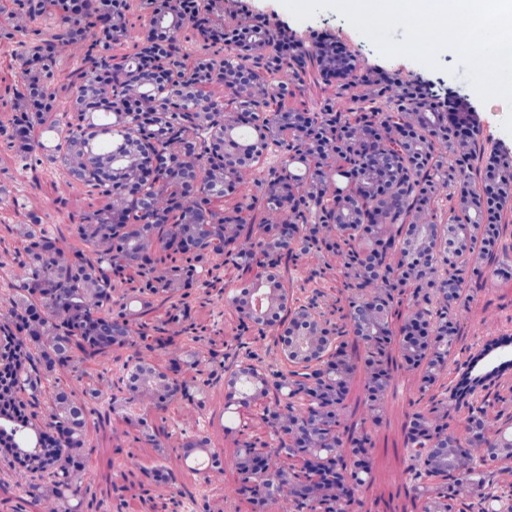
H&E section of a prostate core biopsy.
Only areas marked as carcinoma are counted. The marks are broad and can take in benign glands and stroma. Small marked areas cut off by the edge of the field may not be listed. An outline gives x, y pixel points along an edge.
Adenocarcinoma of the prostate, Gleason pattern 4 in about 90% of the tissue.
Pattern 4:
0,0 0,511 511,511 511,211 354,156 174,4